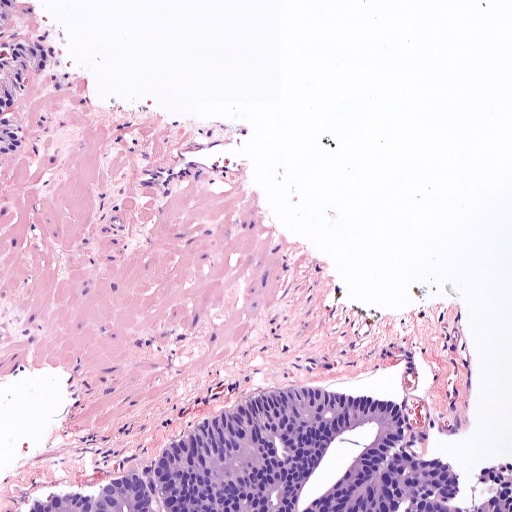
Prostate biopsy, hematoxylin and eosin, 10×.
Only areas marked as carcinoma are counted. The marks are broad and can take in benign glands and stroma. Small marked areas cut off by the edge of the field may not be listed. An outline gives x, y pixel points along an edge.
Diagnosis: prostatic adenocarcinoma
Gleason pattern 4: about 25% of the tissue
Cribriform glands are present.
Pattern 4:
13,0 0,0 0,160 10,151 16,151 25,144 25,129 19,118 18,100 23,92 41,79 50,66 50,51 42,37 33,34 3,34 12,16
452,473 409,448 381,392 298,381 174,434 144,469 102,485 92,511 450,511